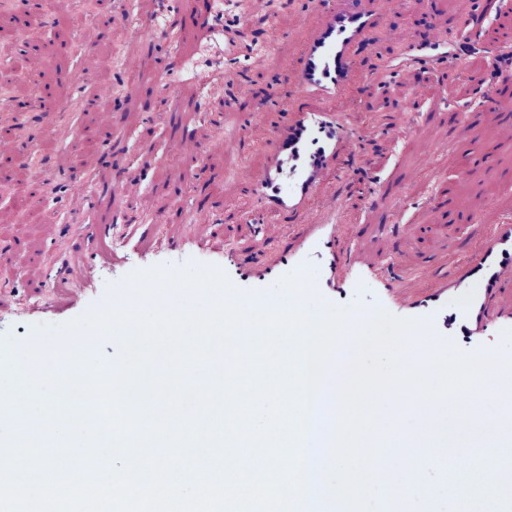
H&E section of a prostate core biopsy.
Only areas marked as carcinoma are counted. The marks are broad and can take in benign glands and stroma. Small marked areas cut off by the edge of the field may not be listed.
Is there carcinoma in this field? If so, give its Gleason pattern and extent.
Benign prostatic tissue; no carcinoma.